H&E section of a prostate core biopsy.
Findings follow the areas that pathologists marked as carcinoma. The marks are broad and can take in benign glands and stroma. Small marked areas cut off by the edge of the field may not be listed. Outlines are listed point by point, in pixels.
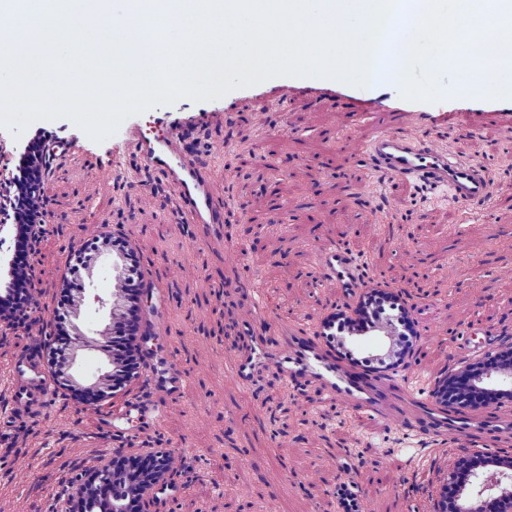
Benign prostatic tissue; no carcinoma.